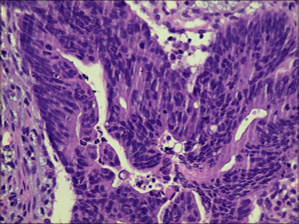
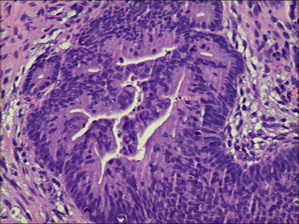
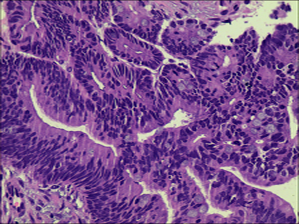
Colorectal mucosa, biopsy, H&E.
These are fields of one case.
This is adenocarcinoma.